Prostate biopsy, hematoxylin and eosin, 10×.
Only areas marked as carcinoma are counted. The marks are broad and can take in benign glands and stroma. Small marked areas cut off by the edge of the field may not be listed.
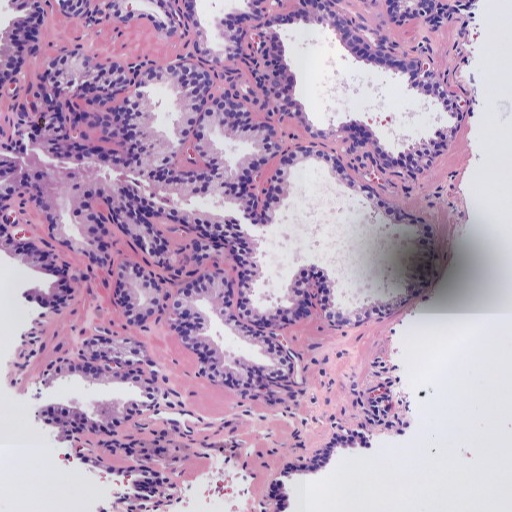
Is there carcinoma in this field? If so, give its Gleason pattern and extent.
Benign prostatic tissue; no carcinoma.